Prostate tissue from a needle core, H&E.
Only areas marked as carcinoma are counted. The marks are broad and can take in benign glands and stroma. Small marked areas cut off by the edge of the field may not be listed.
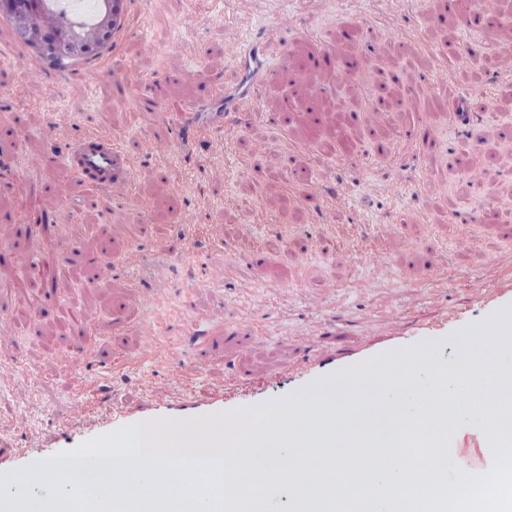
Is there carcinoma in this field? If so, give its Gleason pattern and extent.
Yes: adenocarcinoma of the prostate, Gleason pattern 3.
Pattern 3 in under 5% of the tissue.